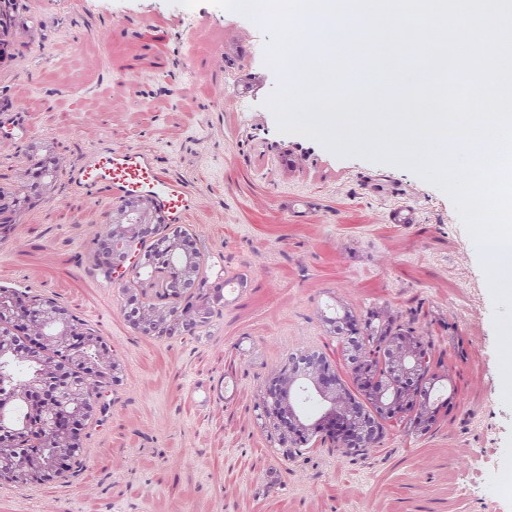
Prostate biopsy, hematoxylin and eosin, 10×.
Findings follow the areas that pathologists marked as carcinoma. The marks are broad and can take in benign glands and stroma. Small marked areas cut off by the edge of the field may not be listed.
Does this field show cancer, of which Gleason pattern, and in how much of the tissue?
Yes: prostatic adenocarcinoma, Gleason patterns 4 and 3.
Pattern 4 in about 35% and pattern 3 in under 5% of the tissue.
Cribriform glands are present.